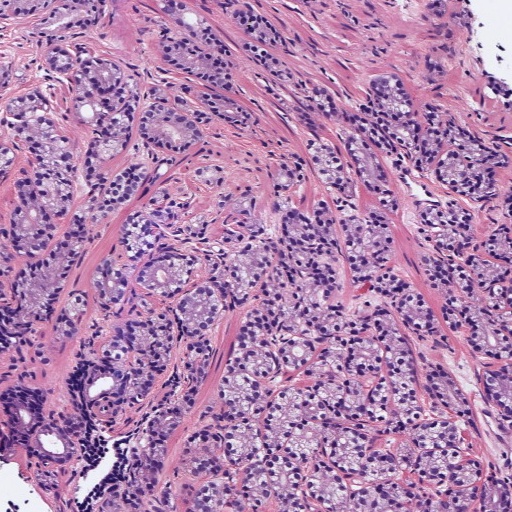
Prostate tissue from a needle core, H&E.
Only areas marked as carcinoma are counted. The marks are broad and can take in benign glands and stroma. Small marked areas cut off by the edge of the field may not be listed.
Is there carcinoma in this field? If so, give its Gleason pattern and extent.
Yes: adenocarcinoma, Gleason patterns 3 and 4.
Pattern 3 in about 35% and pattern 4 in about 25% of the tissue.